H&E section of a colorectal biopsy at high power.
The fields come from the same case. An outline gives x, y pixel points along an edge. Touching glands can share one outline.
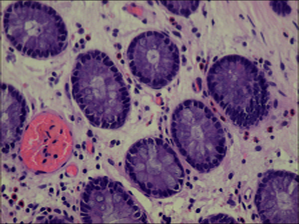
Glands in the picture above:
(0, 85) (0, 148) (7, 152) (19, 139) (20, 127) (28, 108) (11, 86)
(5, 11) (7, 37) (16, 48) (31, 57) (55, 55) (66, 46) (65, 26) (52, 8) (38, 0) (17, 0)
(79, 54) (71, 73) (73, 97) (94, 126) (120, 126) (128, 110) (129, 86) (104, 53) (94, 50)
(89, 178) (80, 203) (83, 223) (149, 223) (119, 182) (109, 182) (105, 176)
(140, 139) (127, 152) (126, 172) (150, 195) (169, 196) (176, 191) (178, 180) (183, 176) (176, 154) (160, 138)
(148, 31) (132, 39) (127, 56) (131, 60) (131, 71) (140, 81) (159, 88) (167, 84) (177, 71) (177, 49) (165, 33)
(161, 0) (169, 10) (186, 17) (195, 9) (198, 0)
(187, 100) (173, 113) (171, 130) (188, 162) (200, 172) (206, 172) (218, 165) (224, 155) (223, 131) (210, 110) (199, 101)
(201, 222) (201, 223) (236, 223) (233, 218) (224, 214) (209, 215)
(215, 57) (207, 76) (208, 93) (225, 108) (228, 118) (245, 126) (257, 124) (269, 107) (263, 73) (257, 69) (256, 62) (242, 56)
(266, 171) (255, 195) (255, 204) (262, 223) (298, 223) (298, 175) (287, 171)
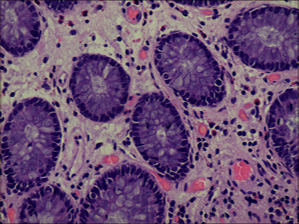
Glands in the picture above:
(0, 0) (0, 45) (15, 56) (20, 56) (32, 49) (39, 38) (36, 11) (30, 0)
(39, 98) (17, 104) (0, 134) (0, 161) (5, 163) (11, 195) (45, 181) (59, 151) (58, 119) (51, 105)
(73, 211) (58, 187) (43, 187) (23, 201) (20, 223) (73, 223)
(83, 54) (70, 79) (74, 99) (88, 118) (108, 120) (121, 110) (126, 100) (128, 76) (109, 57)
(164, 199) (146, 171) (122, 165) (98, 178) (86, 197) (80, 220) (82, 223) (160, 223)
(145, 94) (135, 106) (130, 135) (140, 154) (155, 165) (160, 176) (180, 177) (187, 172) (189, 147) (183, 124) (167, 99) (156, 93)
(162, 35) (155, 49) (155, 63) (175, 93) (193, 105) (219, 101) (225, 93) (222, 71) (205, 46) (192, 35) (179, 32)
(174, 0) (180, 4) (190, 4) (198, 6) (213, 6) (218, 5) (224, 1) (224, 0)
(230, 24) (224, 38) (226, 44) (247, 65) (265, 70) (298, 67) (298, 9) (264, 7) (240, 13)
(287, 89) (270, 107) (268, 124) (284, 165) (298, 175) (298, 89)
This is low-grade intraepithelial neoplasia.